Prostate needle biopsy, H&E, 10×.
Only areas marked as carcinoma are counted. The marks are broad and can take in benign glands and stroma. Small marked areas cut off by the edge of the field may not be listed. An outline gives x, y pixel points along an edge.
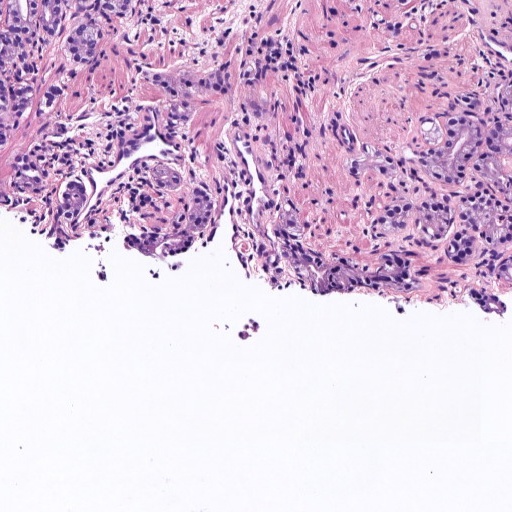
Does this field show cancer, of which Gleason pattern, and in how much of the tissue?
Yes: adenocarcinoma, Gleason pattern 4.
Pattern 4 in about 20% of the tissue.
Cribriform pattern: absent.
Pattern 4:
133,0 7,0 11,22 0,0 0,150 11,131 10,124 16,123 18,104 25,96 29,61 22,35 30,40 54,41 60,68 68,83 76,85 92,71 107,29 124,18
511,78 471,123 430,113 398,140 358,141 358,152 345,158 344,175 382,175 405,197 371,216 366,237 377,246 412,235 421,246 442,243 459,269 511,246